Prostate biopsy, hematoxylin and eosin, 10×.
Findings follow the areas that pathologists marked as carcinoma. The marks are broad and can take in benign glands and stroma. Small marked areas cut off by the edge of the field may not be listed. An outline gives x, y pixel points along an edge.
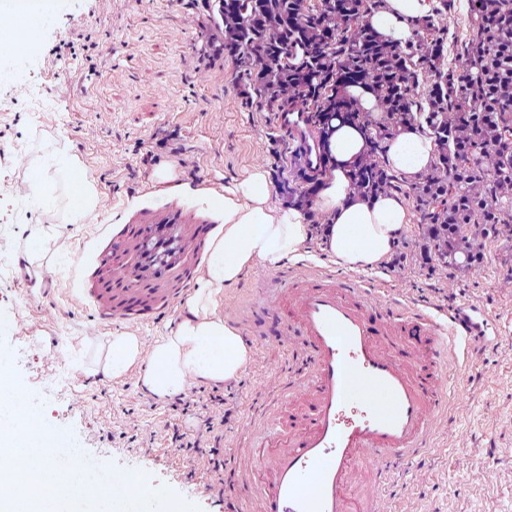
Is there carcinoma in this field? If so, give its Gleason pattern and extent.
Yes: prostatic adenocarcinoma, Gleason pattern 5.
Pattern 5 in about 15% of the tissue.
Pattern 5:
204,0 229,81 248,109 257,112 285,96 331,114 343,107 350,85 373,73 372,16 380,0
478,0 435,161 418,192 413,239 424,270 456,247 473,247 511,284 511,6